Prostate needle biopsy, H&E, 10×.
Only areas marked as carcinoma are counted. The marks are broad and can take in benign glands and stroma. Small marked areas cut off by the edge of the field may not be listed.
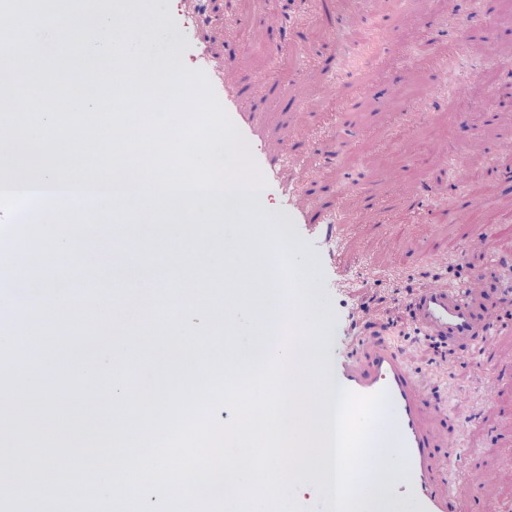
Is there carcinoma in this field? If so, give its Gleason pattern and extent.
No carcinoma. Benign prostate.